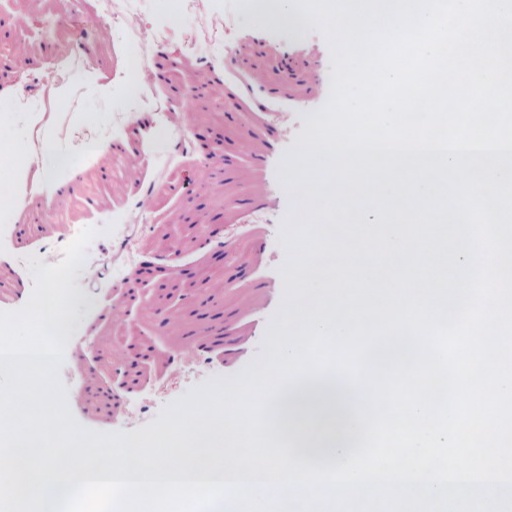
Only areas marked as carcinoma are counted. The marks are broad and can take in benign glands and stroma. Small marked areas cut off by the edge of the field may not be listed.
Prostate biopsy, hematoxylin and eosin, 10×.
Benign prostatic tissue; no carcinoma.